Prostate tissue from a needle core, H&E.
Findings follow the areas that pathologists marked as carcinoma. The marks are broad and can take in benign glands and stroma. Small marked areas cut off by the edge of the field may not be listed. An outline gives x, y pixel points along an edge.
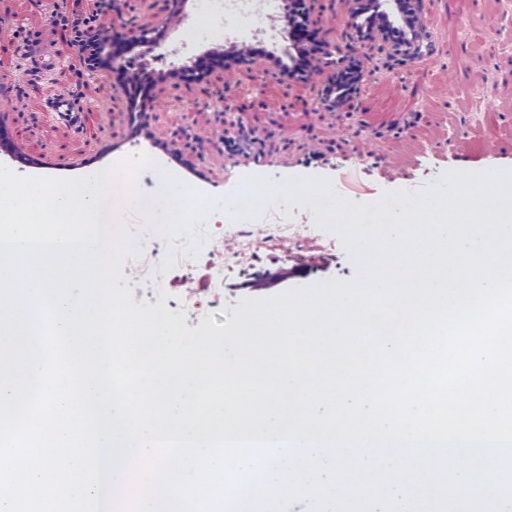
No carcinoma. Benign prostate.